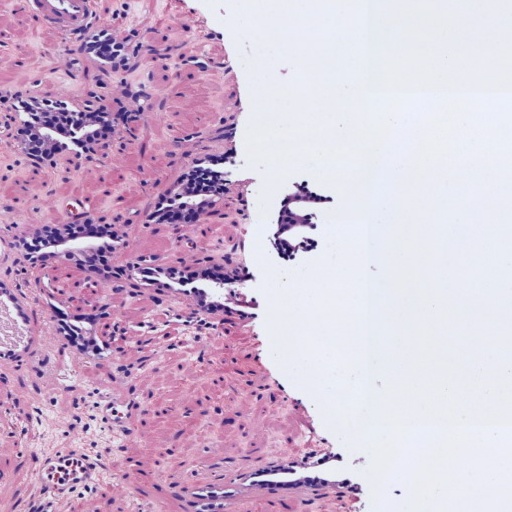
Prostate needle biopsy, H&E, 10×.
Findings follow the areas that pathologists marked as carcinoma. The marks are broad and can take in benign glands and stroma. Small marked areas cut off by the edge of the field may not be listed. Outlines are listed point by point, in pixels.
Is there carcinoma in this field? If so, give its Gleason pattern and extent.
Benign prostatic tissue; no carcinoma.